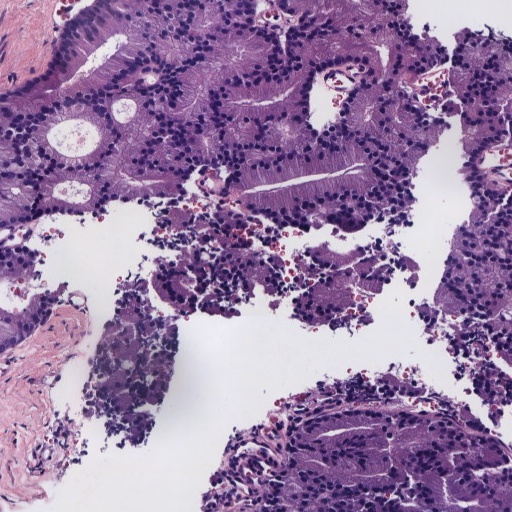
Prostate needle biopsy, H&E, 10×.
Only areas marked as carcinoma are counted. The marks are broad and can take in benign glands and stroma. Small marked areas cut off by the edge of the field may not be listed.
Diagnosis: adenocarcinoma
Gleason pattern 4: about 80% of the tissue
There is a cribriform component.